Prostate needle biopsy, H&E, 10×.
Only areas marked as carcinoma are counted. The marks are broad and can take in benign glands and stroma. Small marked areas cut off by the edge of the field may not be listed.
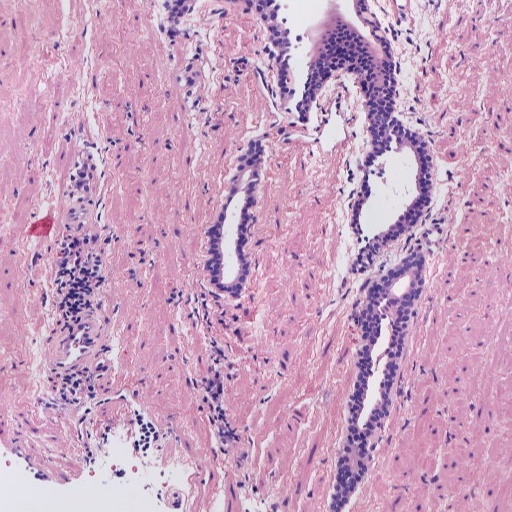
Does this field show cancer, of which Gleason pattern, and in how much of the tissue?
Benign prostatic tissue; no carcinoma.